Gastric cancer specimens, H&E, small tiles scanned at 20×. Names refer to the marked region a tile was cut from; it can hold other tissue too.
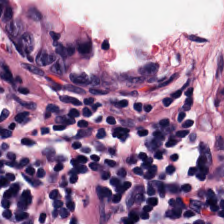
Tissue class: lymphocyte aggregate.
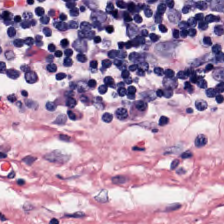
Tissue class: lymphocyte aggregate.
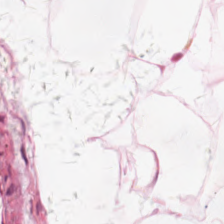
Tissue class: adipose tissue.
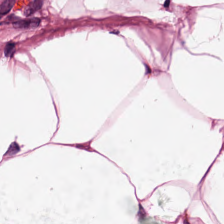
Tissue class: adipose tissue.
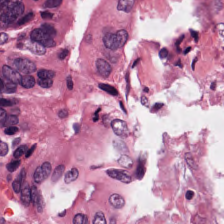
Tissue class: tumor epithelium.
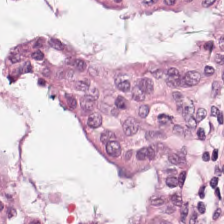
Tissue class: tumor epithelium.